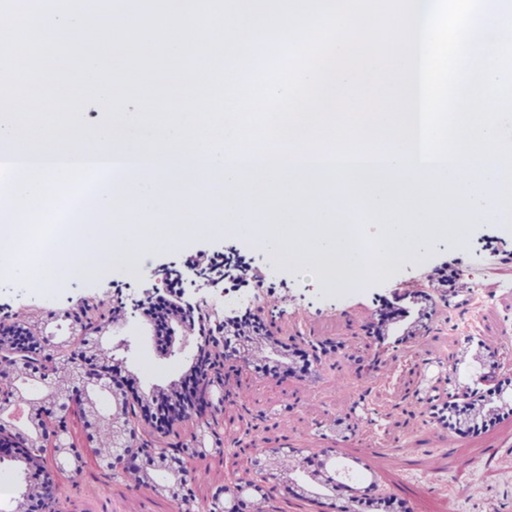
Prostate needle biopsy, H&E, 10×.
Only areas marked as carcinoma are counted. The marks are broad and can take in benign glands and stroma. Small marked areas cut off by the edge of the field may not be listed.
Diagnosis: adenocarcinoma
Gleason pattern 4: about 65% of the tissue
Cribriform pattern: absent.